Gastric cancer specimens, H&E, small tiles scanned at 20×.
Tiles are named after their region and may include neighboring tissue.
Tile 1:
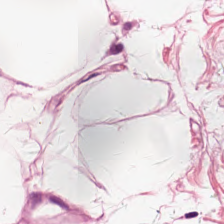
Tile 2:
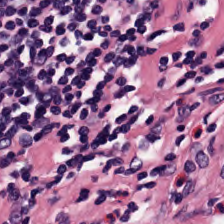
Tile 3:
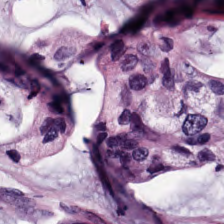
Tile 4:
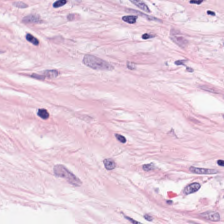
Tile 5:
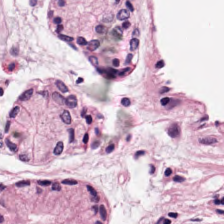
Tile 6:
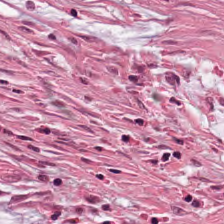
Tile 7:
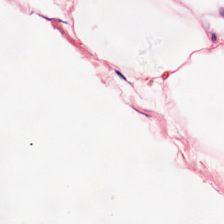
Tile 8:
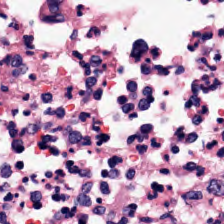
Tile 1: adipose tissue.
Tile 2: lymphocyte aggregate.
Tile 3: tumor epithelium.
Tile 4: stroma.
Tile 5: normal mucosa.
Tile 6: stroma.
Tile 7: adipose tissue.
Tile 8: debris.